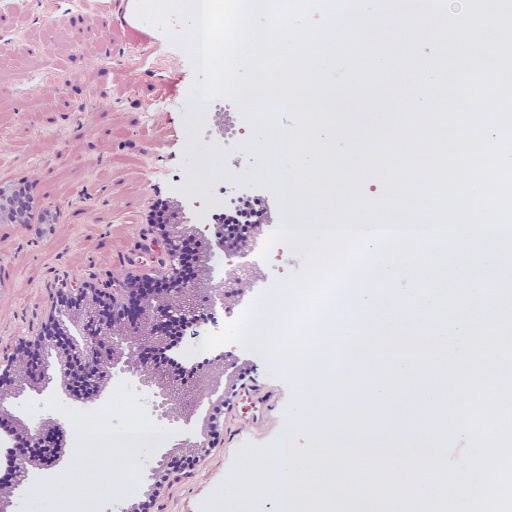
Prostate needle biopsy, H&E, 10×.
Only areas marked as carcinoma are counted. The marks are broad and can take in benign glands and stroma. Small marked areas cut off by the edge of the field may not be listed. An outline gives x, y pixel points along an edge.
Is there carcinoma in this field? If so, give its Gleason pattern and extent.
Yes: prostatic adenocarcinoma, Gleason pattern 3.
Pattern 3 in under 5% of the tissue.
Pattern 3:
(32, 172) (14, 172) (0, 178) (0, 235) (20, 230) (25, 236) (24, 245) (19, 250) (0, 256) (0, 294) (5, 274) (26, 257) (44, 252) (54, 240) (63, 217) (64, 207) (62, 213) (55, 202) (38, 201) (42, 187)